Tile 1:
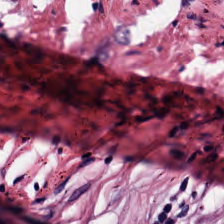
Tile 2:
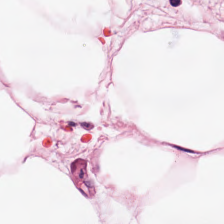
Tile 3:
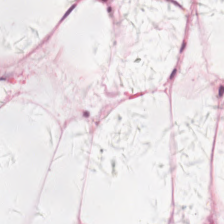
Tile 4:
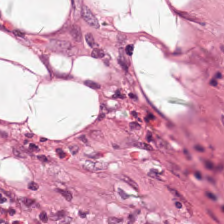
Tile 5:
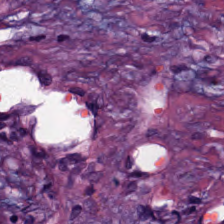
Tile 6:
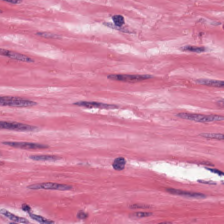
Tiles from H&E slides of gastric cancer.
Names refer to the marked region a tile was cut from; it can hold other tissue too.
Tile 1: muscle.
Tile 2: adipose tissue.
Tile 3: adipose tissue.
Tile 4: adipose tissue.
Tile 5: stroma.
Tile 6: muscle.